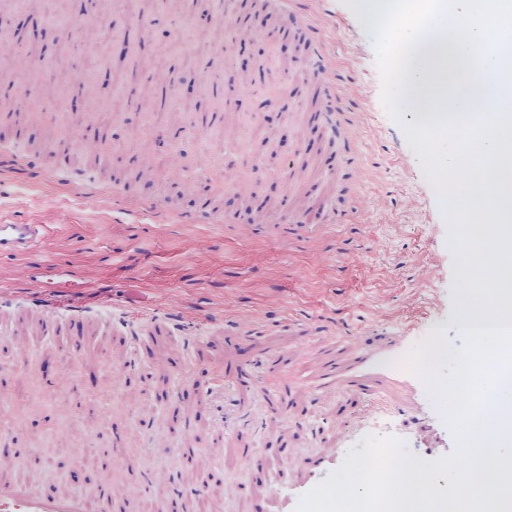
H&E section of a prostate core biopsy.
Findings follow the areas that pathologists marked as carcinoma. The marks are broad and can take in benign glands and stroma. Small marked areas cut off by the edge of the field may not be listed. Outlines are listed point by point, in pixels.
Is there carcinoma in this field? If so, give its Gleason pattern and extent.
Benign prostatic tissue; no carcinoma.